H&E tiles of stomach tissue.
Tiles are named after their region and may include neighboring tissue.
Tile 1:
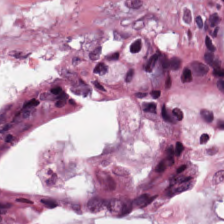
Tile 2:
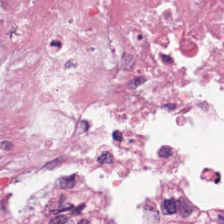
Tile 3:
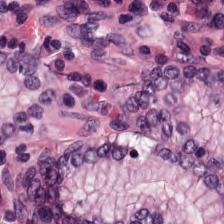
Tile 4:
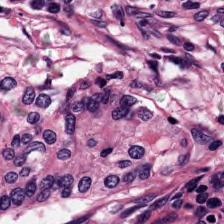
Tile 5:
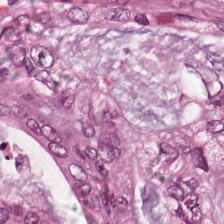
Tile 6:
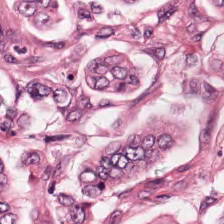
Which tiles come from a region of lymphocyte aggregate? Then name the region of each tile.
None of them.
Tile 1: tumor epithelium.
Tile 2: debris.
Tile 3: normal mucosa.
Tile 4: tumor epithelium.
Tile 5: tumor epithelium.
Tile 6: tumor epithelium.